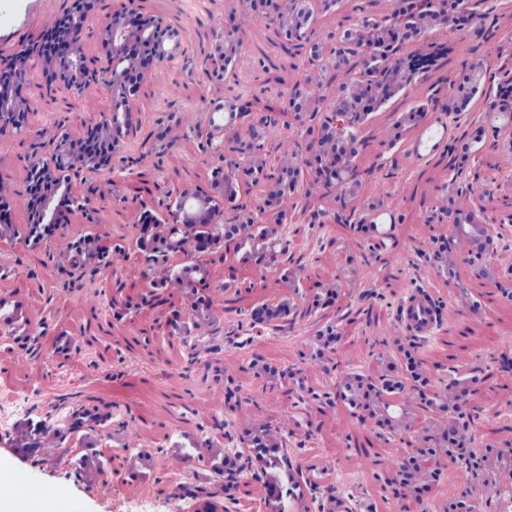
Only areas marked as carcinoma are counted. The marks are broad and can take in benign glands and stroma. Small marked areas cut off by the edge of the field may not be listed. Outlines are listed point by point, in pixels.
Prostate tissue from a needle core, H&E.
Prostatic adenocarcinoma, Gleason pattern 4 in nearly all of the tissue.
Pattern 4:
0,53 0,454 93,511 452,511 511,467 511,0 91,0